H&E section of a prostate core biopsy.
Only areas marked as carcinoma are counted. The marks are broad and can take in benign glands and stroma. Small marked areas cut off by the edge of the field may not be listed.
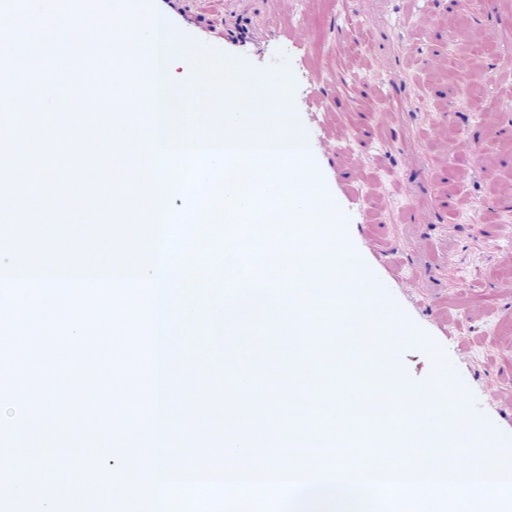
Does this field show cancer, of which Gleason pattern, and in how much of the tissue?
No carcinoma. Benign prostate.